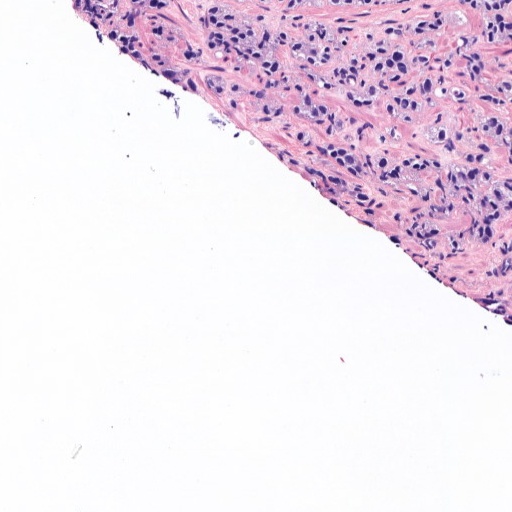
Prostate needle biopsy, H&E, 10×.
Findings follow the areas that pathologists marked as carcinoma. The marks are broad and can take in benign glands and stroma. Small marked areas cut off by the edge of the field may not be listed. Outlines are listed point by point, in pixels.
Diagnosis: adenocarcinoma
Gleason pattern 5: about 85% of the tissue
Pattern 5:
214,0 203,43 259,140 393,223 443,286 511,311 511,0